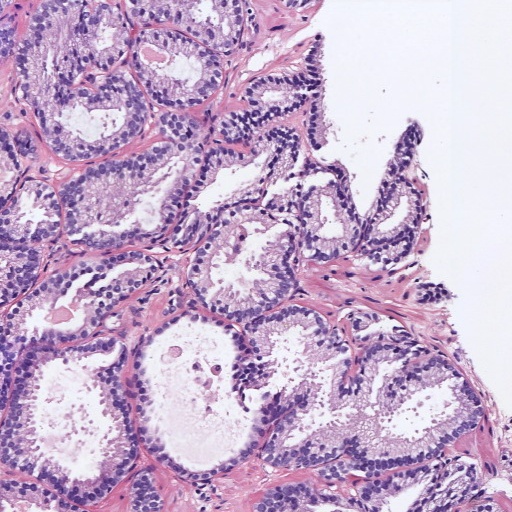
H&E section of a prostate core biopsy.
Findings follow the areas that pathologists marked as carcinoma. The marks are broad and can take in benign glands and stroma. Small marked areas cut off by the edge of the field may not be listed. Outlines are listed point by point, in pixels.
Adenocarcinoma of the prostate, Gleason pattern 3 in nearly all of the tissue.
Pattern 3:
(0, 0) (0, 511) (511, 511) (511, 412) (428, 267) (424, 124) (368, 202) (330, 154) (328, 0)